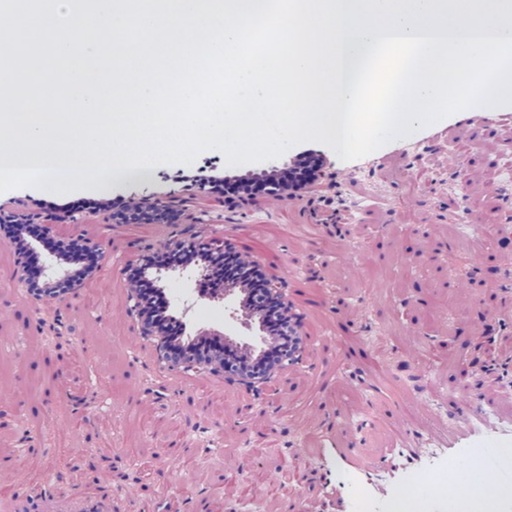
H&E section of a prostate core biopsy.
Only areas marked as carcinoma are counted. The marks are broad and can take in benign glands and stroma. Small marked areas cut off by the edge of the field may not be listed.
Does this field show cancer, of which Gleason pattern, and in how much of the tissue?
No carcinoma. Benign prostate.